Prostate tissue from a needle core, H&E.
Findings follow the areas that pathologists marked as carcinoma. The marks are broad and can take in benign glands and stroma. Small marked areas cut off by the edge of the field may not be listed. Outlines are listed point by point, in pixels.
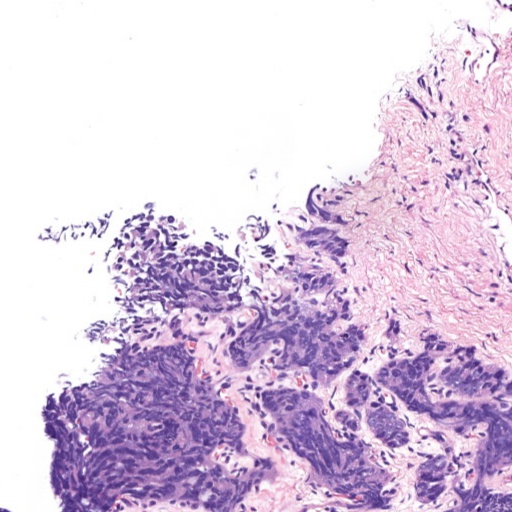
Adenocarcinoma of the prostate, Gleason pattern 5 in about 50% of the tissue.
Pattern 5:
511,380 479,358 470,344 454,346 432,326 418,329 427,355 416,358 401,343 393,311 385,313 381,343 396,351 400,360 378,378 359,371 357,360 374,332 357,325 349,333 337,333 337,325 349,319 353,307 331,278 334,266 347,267 350,262 335,231 348,233 351,224 325,207 315,185 303,197 302,209 309,220 325,228 292,235 299,254 270,267 273,280 301,282 299,294 285,291 290,305 282,315 276,315 276,289 240,290 234,268 214,251 174,254 136,293 139,302 162,297 171,308 195,307 214,316 232,309 253,313 253,324 227,351 231,373 246,370 276,344 274,370 291,374 303,369 315,378 310,392 254,395 270,431 296,452 295,457 285,456 277,469 263,457 257,471 245,477 223,477 211,468 213,451 223,449 241,458 248,457 235,411 209,392 207,366 199,350 184,341 132,342 91,383 71,383 49,393 38,413 59,444 52,491 63,511 120,507 155,511 159,503 193,511 235,511 254,485 269,481 278,468 289,468 296,459 307,473 307,494 326,493 336,499 298,511 396,511 383,498 386,491 400,486 384,452 390,446 406,446 415,434 439,449 439,458 415,475 416,511 428,511 454,476 469,479 471,485 452,511 511,511 511,412 496,410 511,402